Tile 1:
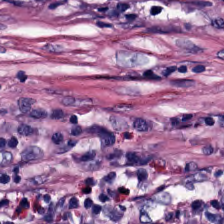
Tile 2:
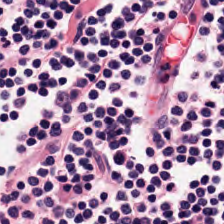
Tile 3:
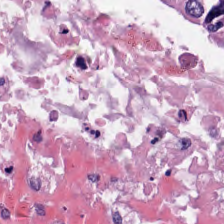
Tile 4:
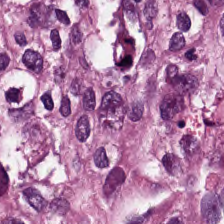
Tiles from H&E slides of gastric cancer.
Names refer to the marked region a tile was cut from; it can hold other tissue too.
Tile 1: stroma.
Tile 2: lymphocyte aggregate.
Tile 3: debris.
Tile 4: tumor epithelium.